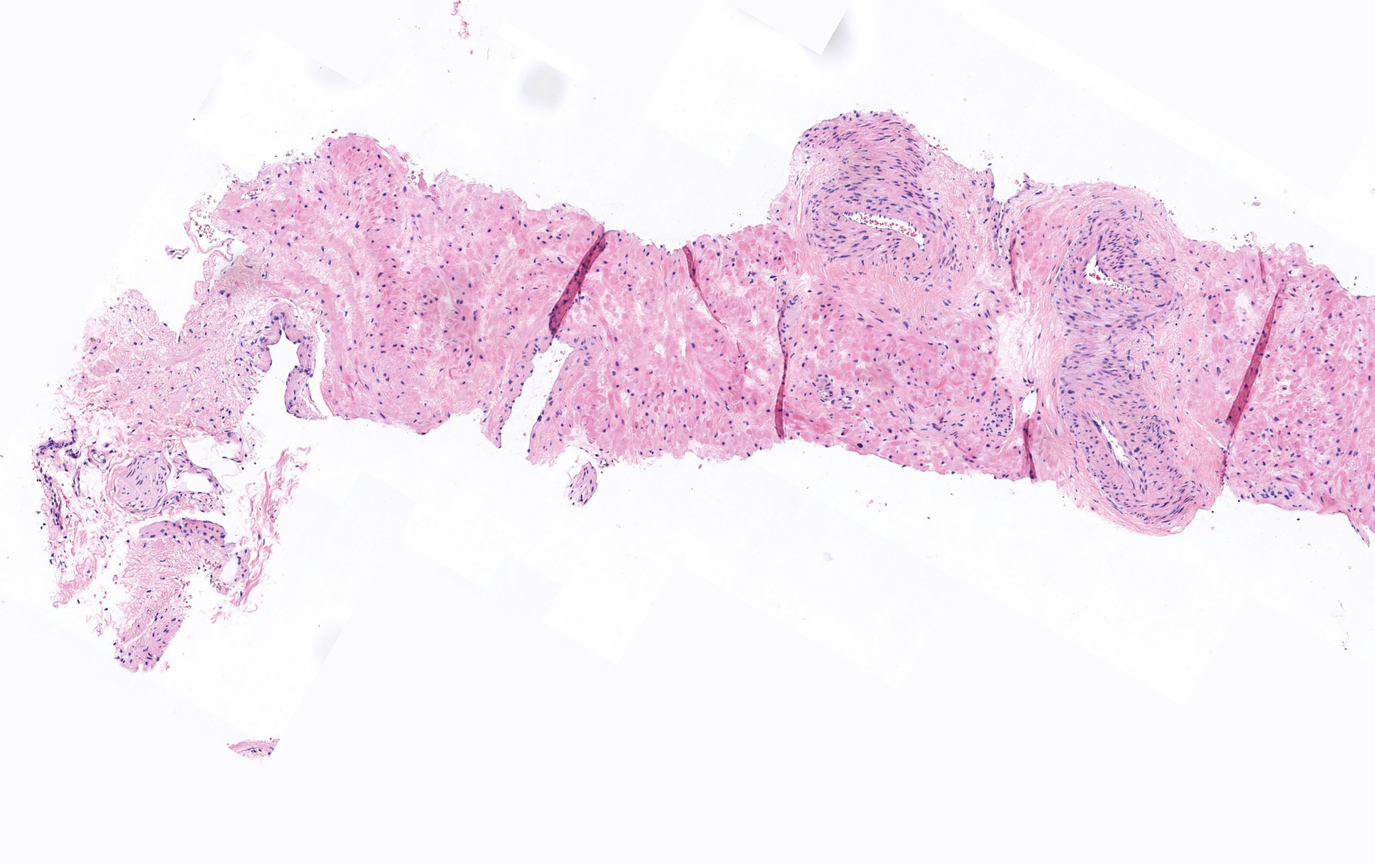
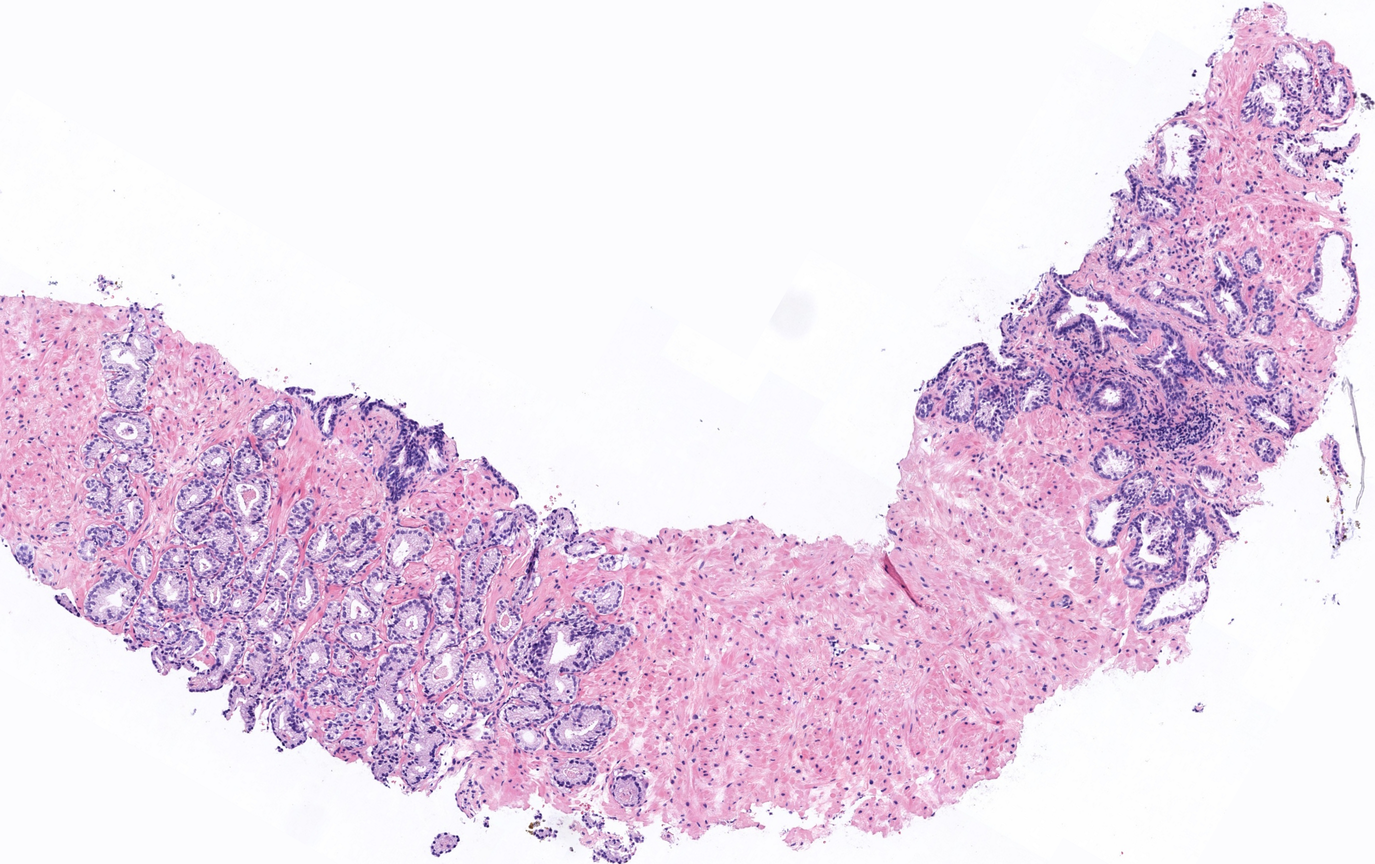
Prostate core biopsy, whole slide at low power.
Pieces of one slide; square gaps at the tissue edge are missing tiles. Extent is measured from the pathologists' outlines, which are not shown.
Adenocarcinoma, Gleason score 3+3=6, grade group 1.
Carcinoma involves about 15% of the tissue.